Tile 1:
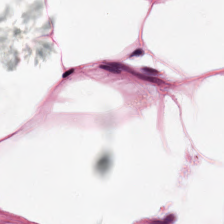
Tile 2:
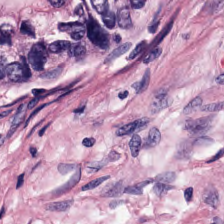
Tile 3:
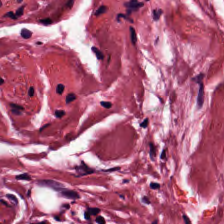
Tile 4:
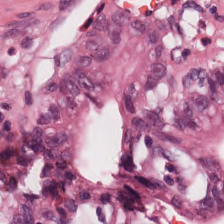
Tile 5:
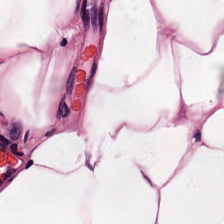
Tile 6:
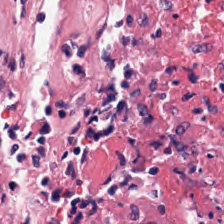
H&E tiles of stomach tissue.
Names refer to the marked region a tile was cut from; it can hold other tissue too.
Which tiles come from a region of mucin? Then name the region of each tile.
None of them.
Tile 1: adipose tissue.
Tile 2: stroma.
Tile 3: smooth muscle.
Tile 4: tumor epithelium.
Tile 5: adipose tissue.
Tile 6: debris.